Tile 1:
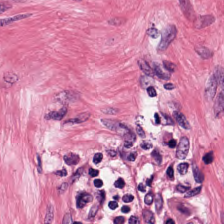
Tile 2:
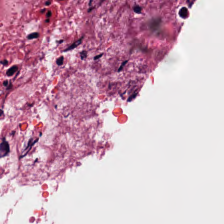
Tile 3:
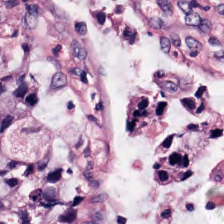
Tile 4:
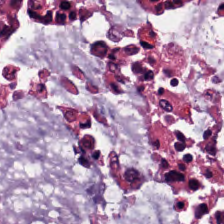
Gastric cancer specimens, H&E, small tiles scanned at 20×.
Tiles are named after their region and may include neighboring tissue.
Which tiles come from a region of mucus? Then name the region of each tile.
Tile 4.
Tile 1: muscle.
Tile 2: debris.
Tile 3: tumor epithelium.
Tile 4: mucus.